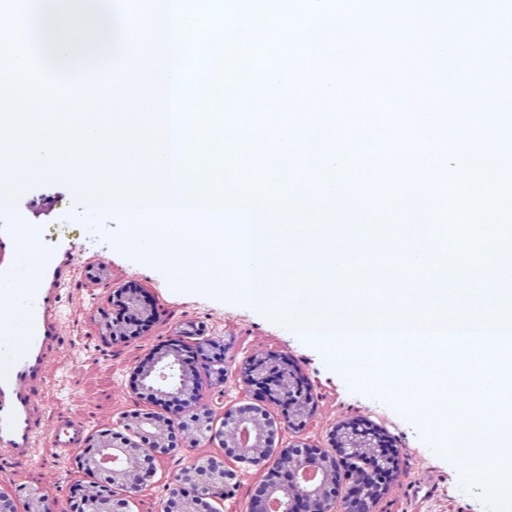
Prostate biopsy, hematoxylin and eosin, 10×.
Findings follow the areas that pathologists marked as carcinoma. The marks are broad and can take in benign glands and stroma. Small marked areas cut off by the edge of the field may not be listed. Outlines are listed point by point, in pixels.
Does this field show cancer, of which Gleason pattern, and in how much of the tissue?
Yes: adenocarcinoma of the prostate, Gleason patterns 3 and 4.
Pattern 3 in about 25% and pattern 4 in about 5% of the tissue.
Pattern 3:
195,354 172,339 141,360 124,409 95,427 76,451 83,483 75,501 58,509 57,496 43,483 0,470 0,511 146,511 178,461 181,422 206,399 208,384
240,402 216,418 214,423 216,447 226,462 234,464 241,470 251,467 260,469 273,460 276,453 277,438 274,424 276,424 272,416 265,414 250,402
Pattern 4:
334,459 312,443 285,446 254,489 249,511 318,511 331,506 342,490